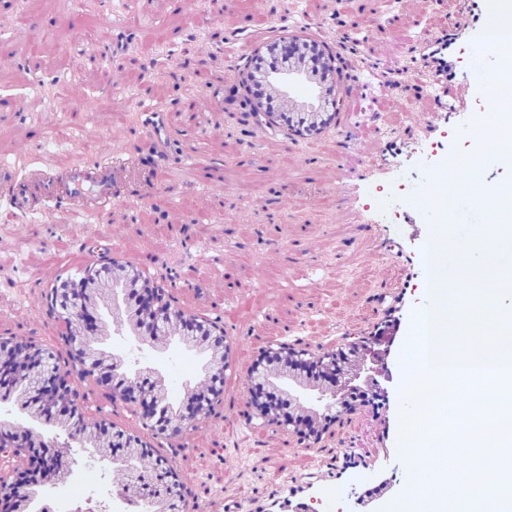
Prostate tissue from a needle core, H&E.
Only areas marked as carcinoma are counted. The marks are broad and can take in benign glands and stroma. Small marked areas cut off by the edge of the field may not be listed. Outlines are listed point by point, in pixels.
No carcinoma. Benign prostate.